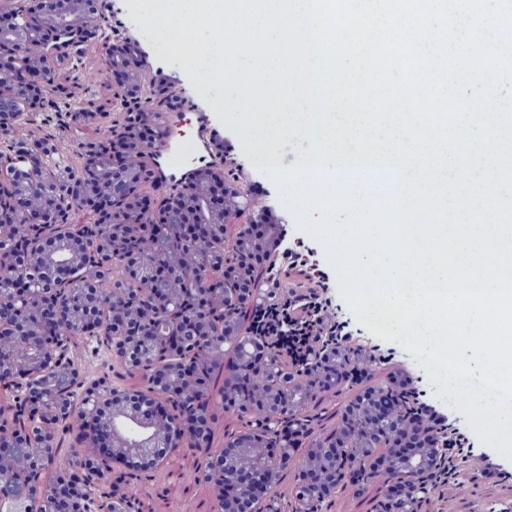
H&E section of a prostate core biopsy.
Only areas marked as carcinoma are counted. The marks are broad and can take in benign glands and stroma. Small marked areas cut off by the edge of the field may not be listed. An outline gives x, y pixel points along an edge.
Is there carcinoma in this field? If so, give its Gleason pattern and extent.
Yes: prostatic adenocarcinoma, Gleason pattern 4.
Pattern 4 in about 85% of the tissue.
Cribriform pattern: absent.
Pattern 4:
(0, 0) (0, 511) (430, 511) (431, 408) (413, 380) (370, 367) (332, 278) (310, 267) (195, 433) (138, 477) (96, 470) (76, 423) (93, 391) (131, 385) (175, 419) (200, 407) (267, 202) (231, 174) (145, 177) (156, 93) (103, 0)